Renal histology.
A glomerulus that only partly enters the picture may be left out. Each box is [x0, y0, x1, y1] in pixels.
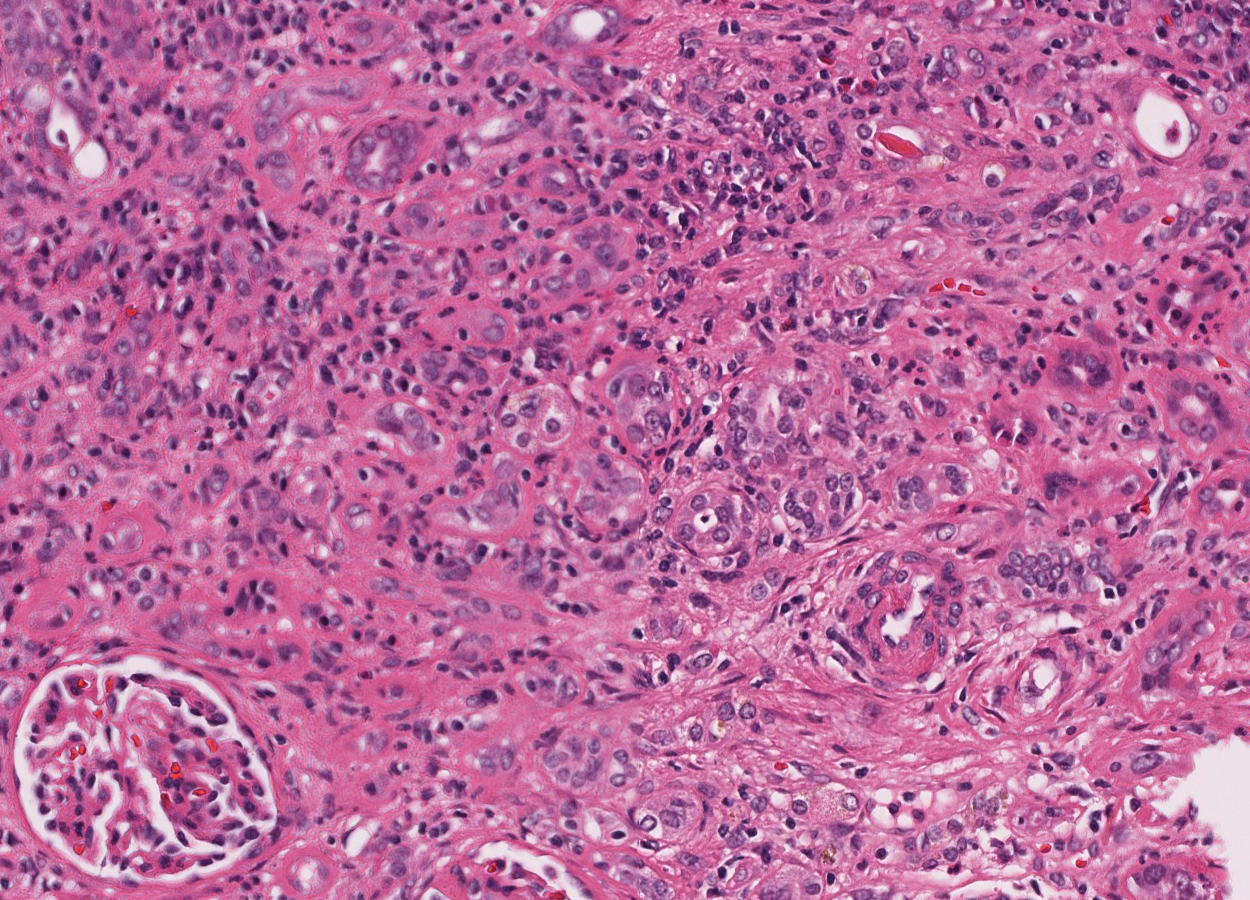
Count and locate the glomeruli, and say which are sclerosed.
One non-sclerosed glomerulus.
Non-sclerosed:
- [0, 631, 307, 899] (cut by the edge)